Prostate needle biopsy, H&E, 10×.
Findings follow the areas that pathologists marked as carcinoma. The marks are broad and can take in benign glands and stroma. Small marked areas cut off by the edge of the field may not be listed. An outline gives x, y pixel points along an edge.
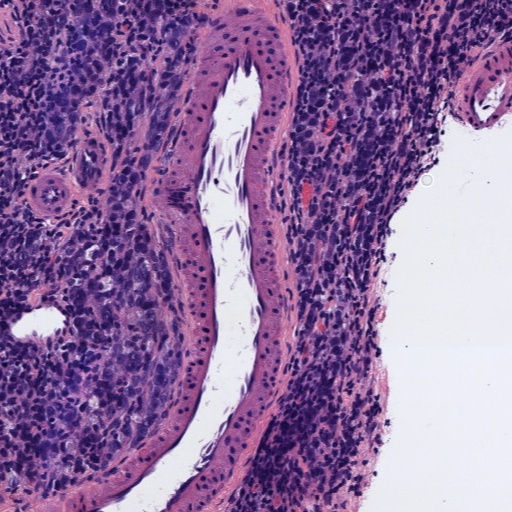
Diagnosis: adenocarcinoma of the prostate
Gleason pattern 5: about 50% of the tissue
Pattern 5:
(167, 293) (127, 303) (74, 354) (21, 371) (0, 343) (1, 480) (35, 484) (167, 441) (187, 414) (197, 378)
(242, 0) (36, 0) (45, 15) (42, 43) (20, 73) (0, 82) (7, 170) (23, 173) (81, 131) (107, 126) (119, 173) (138, 185) (156, 157) (153, 100) (175, 49)
(321, 4) (294, 16) (280, 35) (280, 85) (297, 122) (300, 281) (313, 316) (313, 360) (297, 433) (258, 511) (365, 511) (395, 423) (383, 347) (399, 257) (391, 238) (428, 176) (426, 164) (433, 167) (433, 115) (406, 41) (380, 22)